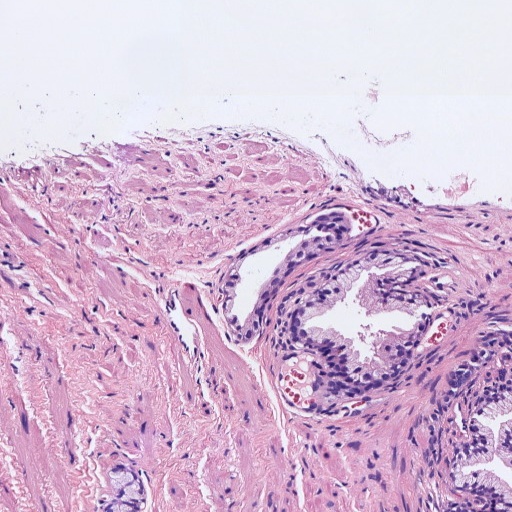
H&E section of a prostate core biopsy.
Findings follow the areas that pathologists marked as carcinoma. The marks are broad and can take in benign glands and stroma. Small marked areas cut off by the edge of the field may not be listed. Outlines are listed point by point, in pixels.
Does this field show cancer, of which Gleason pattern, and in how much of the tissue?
Benign prostatic tissue; no carcinoma.